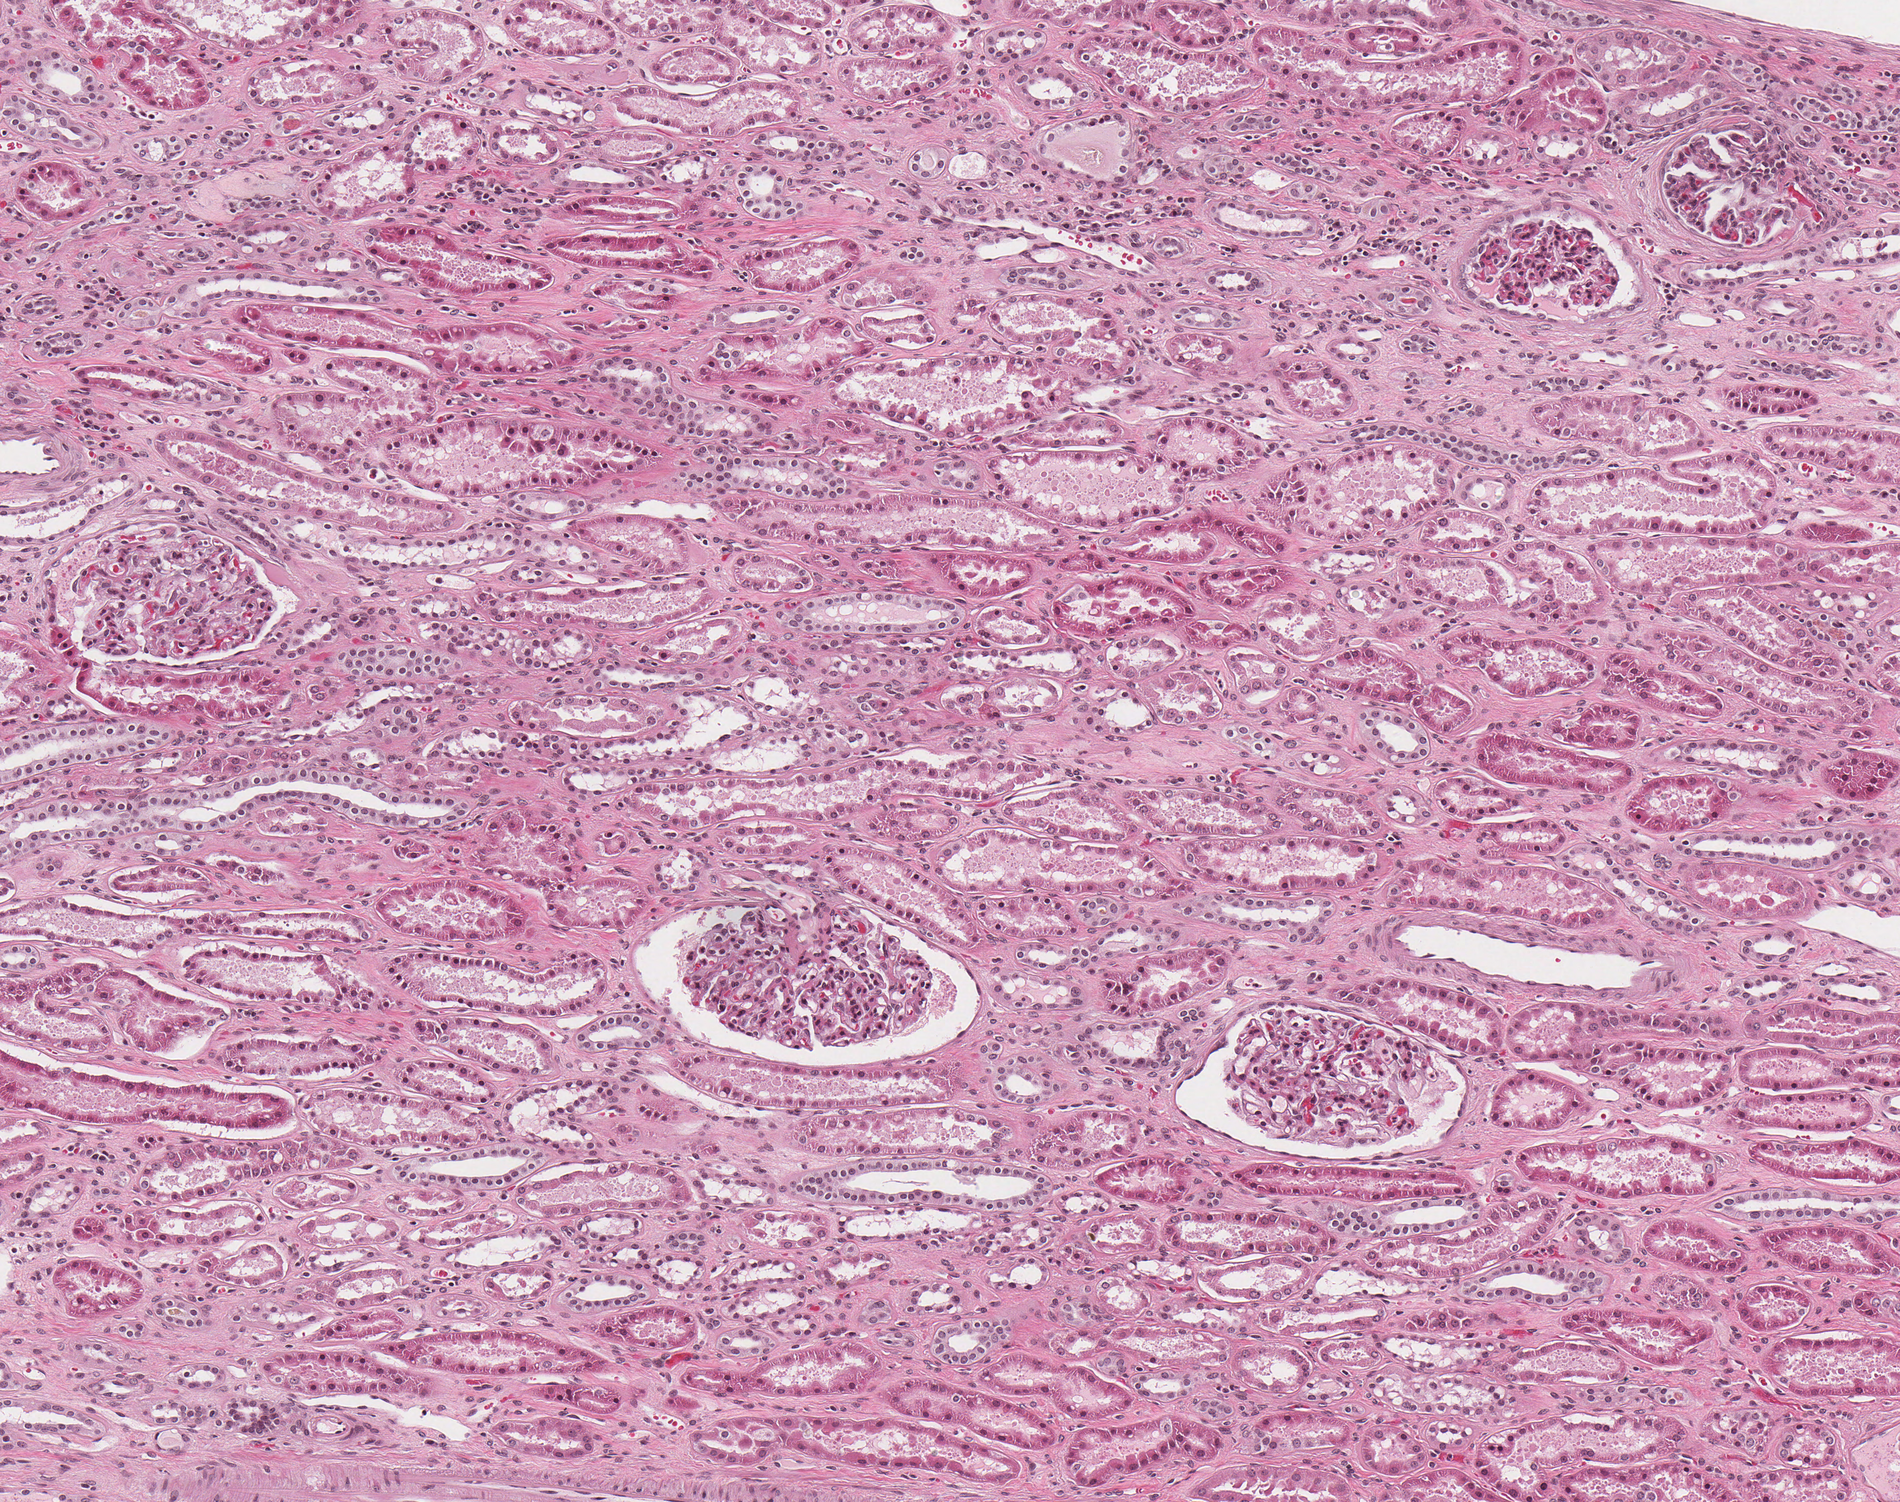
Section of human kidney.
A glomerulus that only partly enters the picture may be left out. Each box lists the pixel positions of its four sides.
5 glomeruli, none sclerosed.
Normal:
- left=40, top=522, right=302, bottom=675
- left=628, top=892, right=986, bottom=1072
- left=1161, top=996, right=1473, bottom=1169
- left=1462, top=206, right=1650, bottom=325
- left=1646, top=119, right=1812, bottom=250